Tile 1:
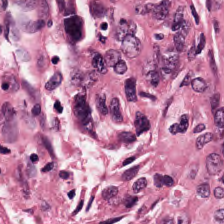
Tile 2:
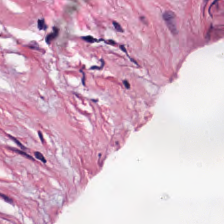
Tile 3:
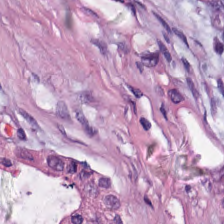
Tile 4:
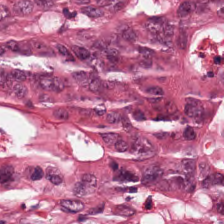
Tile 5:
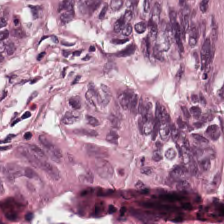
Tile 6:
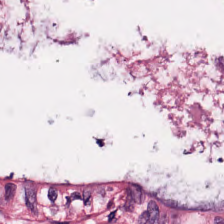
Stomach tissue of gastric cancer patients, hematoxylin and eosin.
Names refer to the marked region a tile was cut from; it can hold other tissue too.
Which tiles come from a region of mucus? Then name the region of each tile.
Tile 6.
Tile 1: tumor epithelium.
Tile 2: stroma.
Tile 3: stroma.
Tile 4: tumor epithelium.
Tile 5: tumor epithelium.
Tile 6: mucus.